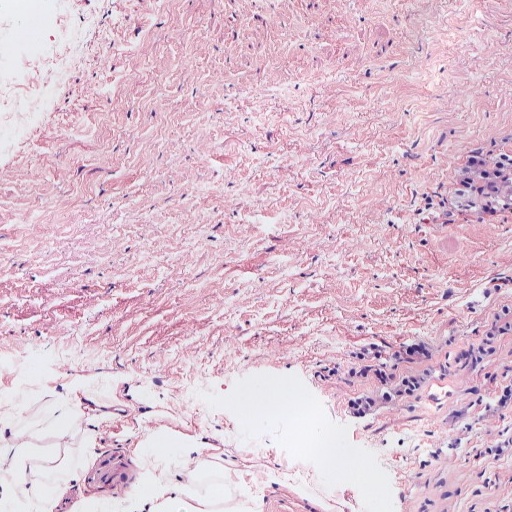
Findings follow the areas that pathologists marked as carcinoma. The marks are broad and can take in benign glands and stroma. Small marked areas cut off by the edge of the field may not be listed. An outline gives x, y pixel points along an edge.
Prostate needle biopsy, H&E, 10×.
Prostatic adenocarcinoma, Gleason pattern 5 in about 15% of the tissue.
Pattern 5:
(511, 270) (479, 279) (437, 325) (368, 340) (313, 371) (313, 388) (333, 395) (340, 418) (355, 430) (449, 369) (467, 379) (404, 464) (399, 489) (418, 481) (416, 511) (511, 511)
(511, 121) (475, 140) (453, 171) (420, 194) (410, 209) (412, 230) (454, 235) (511, 209)